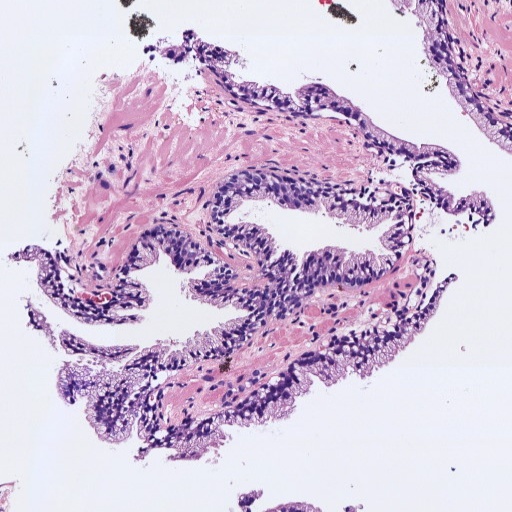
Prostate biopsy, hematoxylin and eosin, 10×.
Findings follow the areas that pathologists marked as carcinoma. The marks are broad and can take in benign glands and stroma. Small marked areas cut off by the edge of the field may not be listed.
No carcinoma. Benign prostate.